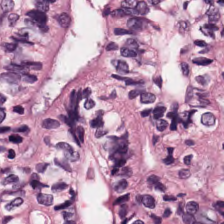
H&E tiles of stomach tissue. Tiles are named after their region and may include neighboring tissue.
Region of tumor epithelium.
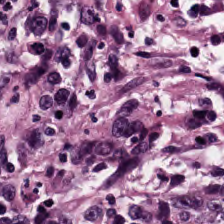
Region of tumor epithelium.
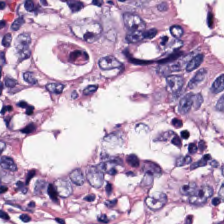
Region of tumor epithelium.
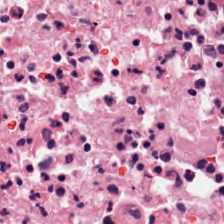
Region of debris.